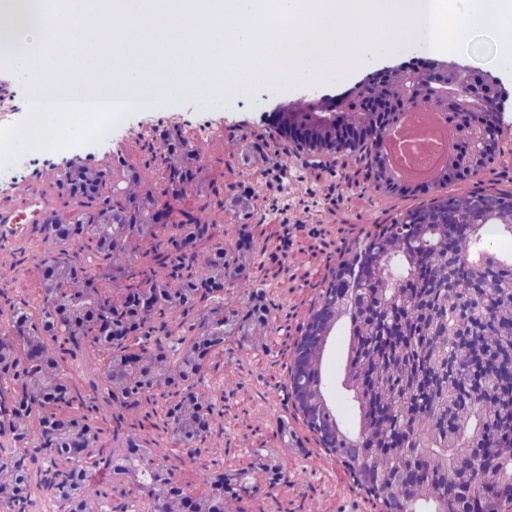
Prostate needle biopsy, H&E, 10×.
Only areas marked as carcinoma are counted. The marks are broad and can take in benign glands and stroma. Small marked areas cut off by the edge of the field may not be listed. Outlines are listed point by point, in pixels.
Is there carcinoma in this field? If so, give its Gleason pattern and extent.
Yes: adenocarcinoma, Gleason patterns 5 and 4.
Pattern 5 in about 40% and pattern 4 in about 25% of the tissue.
Pattern 5:
257,131 190,207 199,141 171,122 149,135 140,170 121,156 113,180 92,164 64,168 63,216 40,214 28,232 0,216 0,511 249,511 291,463 318,457 273,411 245,472 208,478 197,505 182,481 214,436 211,365 278,353 264,340 270,295 239,302 258,278 254,192 271,160
Pattern 4:
499,195 456,193 364,233 300,334 300,419 381,511 511,505 511,257 484,246 487,225 511,237